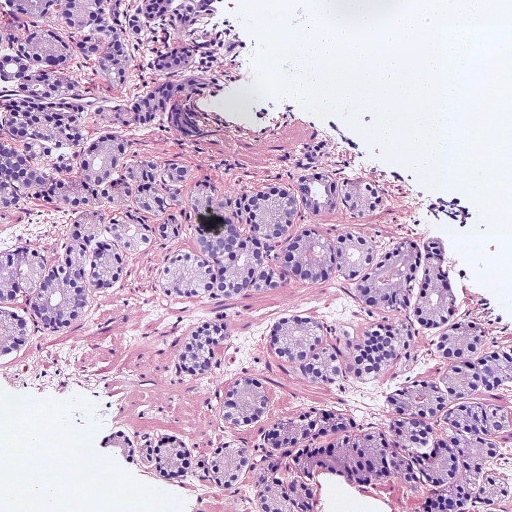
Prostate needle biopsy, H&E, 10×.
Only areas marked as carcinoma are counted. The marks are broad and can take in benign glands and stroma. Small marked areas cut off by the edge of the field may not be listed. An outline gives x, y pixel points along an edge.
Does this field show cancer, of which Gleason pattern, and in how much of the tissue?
Yes: adenocarcinoma of the prostate, Gleason pattern 3.
Pattern 3 in about 40% of the tissue.
Pattern 3:
186,168 160,155 130,163 123,143 101,133 75,169 55,179 47,246 0,253 0,366 24,354 39,332 79,325 93,295 123,279 136,251 158,239 159,217 185,197
0,0 0,84 13,92 15,90 18,94 15,93 16,96 21,95 44,103 53,104 78,95 78,89 72,80 55,72 39,70 13,49 8,37 10,32 24,20 52,14 59,0
441,236 397,216 375,182 351,173 307,173 250,191 241,207 240,245 227,268 210,270 188,251 160,260 147,278 160,307 186,313 216,302 176,342 170,360 184,380 208,384 218,407 214,425 155,440 148,463 173,486 239,481 248,428 279,378 326,396 343,391 347,359 369,314 395,315 422,336 439,365 480,358 493,339 469,312